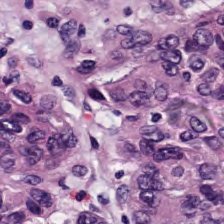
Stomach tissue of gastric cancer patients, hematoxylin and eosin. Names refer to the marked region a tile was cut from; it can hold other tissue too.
Region of tumor epithelium.
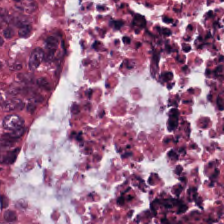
Region of debris.
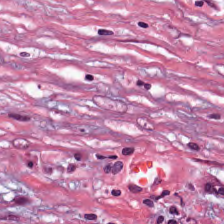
Region of stroma.
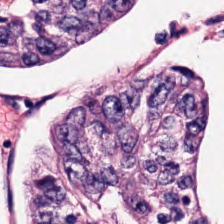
Region of tumor epithelium.
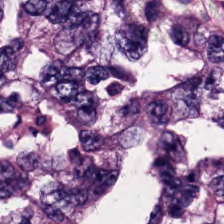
Region of tumor epithelium.
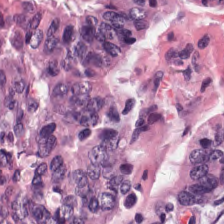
Region of tumor epithelium.